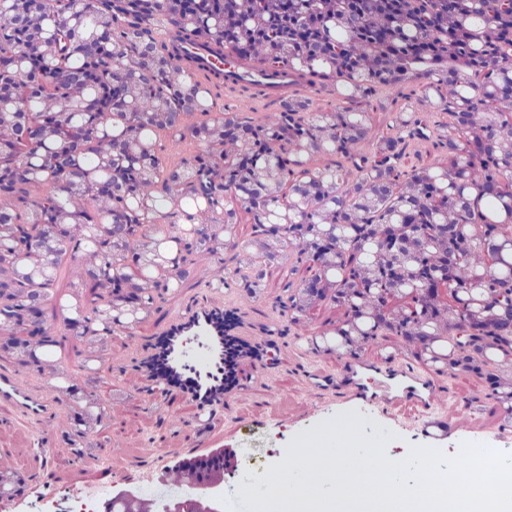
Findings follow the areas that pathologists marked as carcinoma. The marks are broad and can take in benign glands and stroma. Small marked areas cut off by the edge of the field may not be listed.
H&E section of a prostate core biopsy.
Adenocarcinoma of the prostate, Gleason pattern 4 in about 85% of the tissue.
Cribriform pattern: absent.